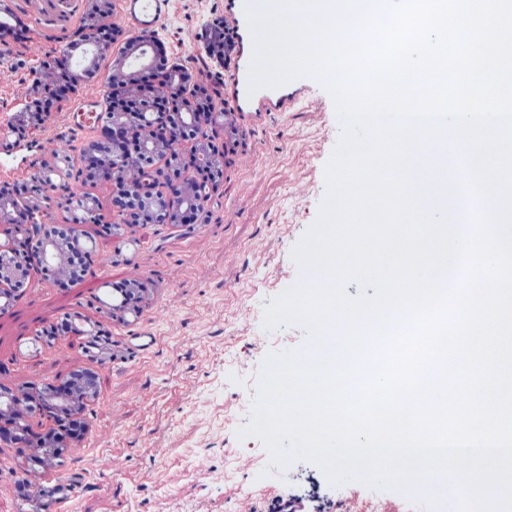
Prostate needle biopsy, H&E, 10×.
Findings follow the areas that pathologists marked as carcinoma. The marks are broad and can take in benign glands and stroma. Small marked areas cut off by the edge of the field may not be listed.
Diagnosis: prostatic adenocarcinoma
Gleason pattern 4: about 60% of the tissue